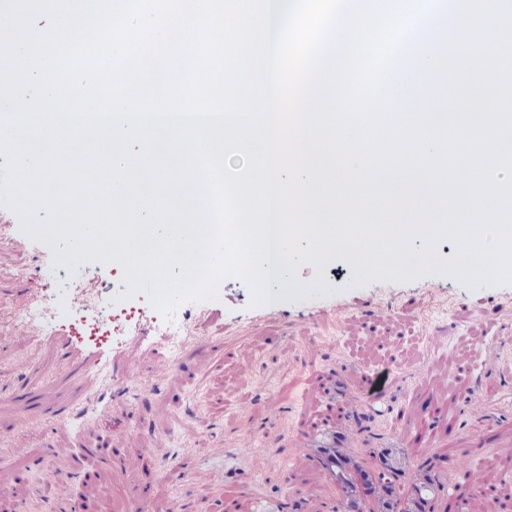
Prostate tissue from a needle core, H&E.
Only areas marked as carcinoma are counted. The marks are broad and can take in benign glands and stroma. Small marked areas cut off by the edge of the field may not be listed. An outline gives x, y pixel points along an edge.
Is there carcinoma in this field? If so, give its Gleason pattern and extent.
Yes: adenocarcinoma of the prostate, Gleason pattern 4.
Pattern 4 in about 15% of the tissue.
Pattern 4:
241,510 511,511 511,474 484,475 480,463 458,463 438,475 418,476 400,497 412,469 398,457 398,441 384,432 386,404 361,400 360,377 348,365 333,365 307,391 313,410 308,421 313,441 309,453 312,468 324,484 323,495 303,503 263,493 252,496